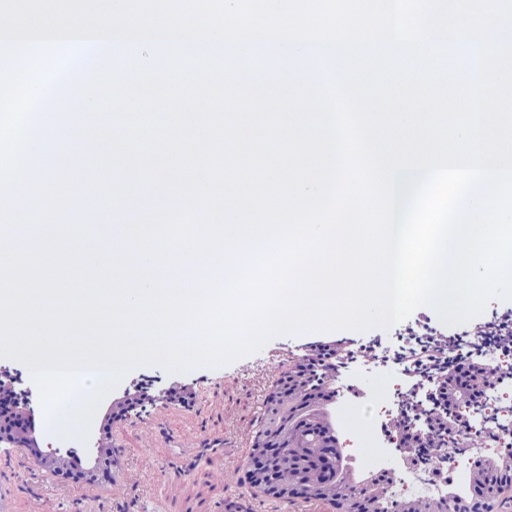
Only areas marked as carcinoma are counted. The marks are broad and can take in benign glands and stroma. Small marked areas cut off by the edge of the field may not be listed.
H&E section of a prostate core biopsy.
Diagnosis: adenocarcinoma
Gleason pattern 4: about 65% of the tissue
No cribriform glands.